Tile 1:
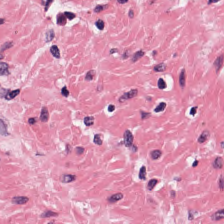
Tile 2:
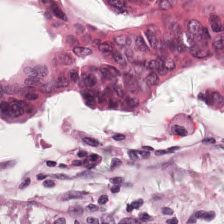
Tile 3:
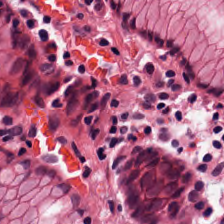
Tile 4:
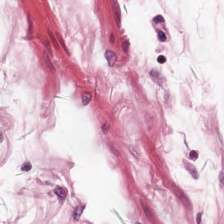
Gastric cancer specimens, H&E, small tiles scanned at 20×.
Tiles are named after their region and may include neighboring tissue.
Tile 1: muscle.
Tile 2: tumor epithelium.
Tile 3: normal mucosa.
Tile 4: muscle.